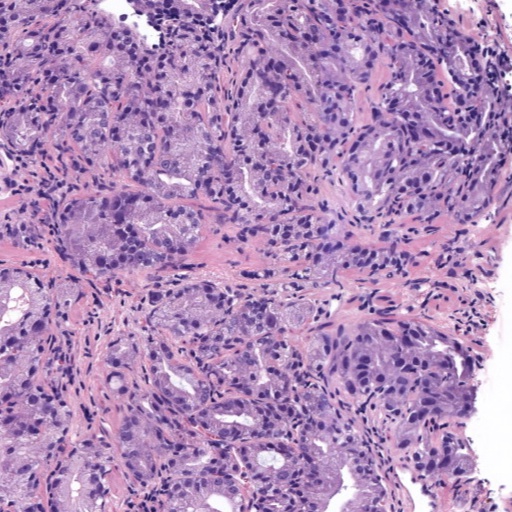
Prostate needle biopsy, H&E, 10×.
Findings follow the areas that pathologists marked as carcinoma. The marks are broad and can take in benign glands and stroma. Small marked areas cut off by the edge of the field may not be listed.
Adenocarcinoma, Gleason pattern 4 in nearly all of the tissue.
No cribriform glands.